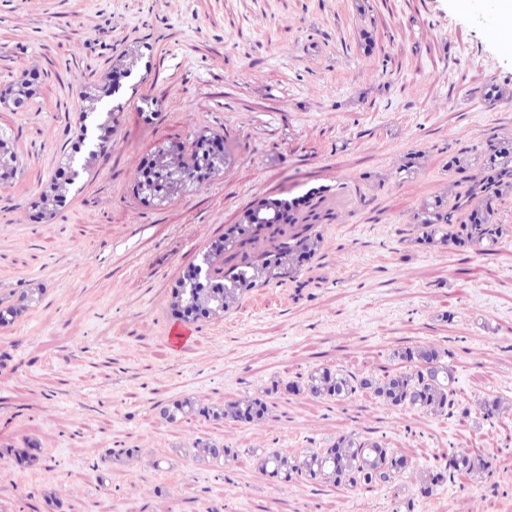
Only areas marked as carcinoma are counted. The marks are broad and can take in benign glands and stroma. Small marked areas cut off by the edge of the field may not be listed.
Prostate biopsy, hematoxylin and eosin, 10×.
Prostatic adenocarcinoma, Gleason pattern 5 in about 5% and pattern 4 in about 5% of the tissue.